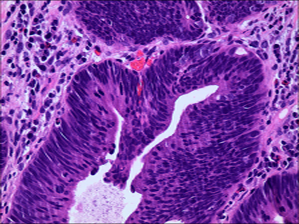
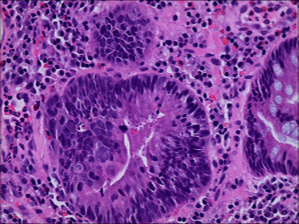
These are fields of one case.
Endoscopic biopsy of the large bowel, hematoxylin and eosin.
The findings are those of high-grade dysplasia (intraepithelial neoplasia).